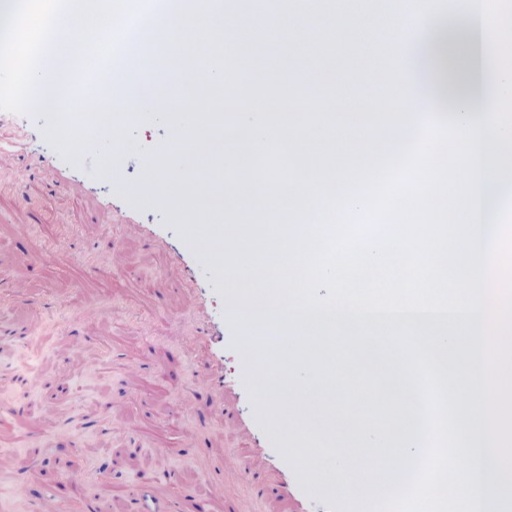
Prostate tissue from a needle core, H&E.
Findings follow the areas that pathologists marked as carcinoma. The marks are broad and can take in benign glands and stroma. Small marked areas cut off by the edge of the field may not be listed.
Benign prostatic tissue; no carcinoma.